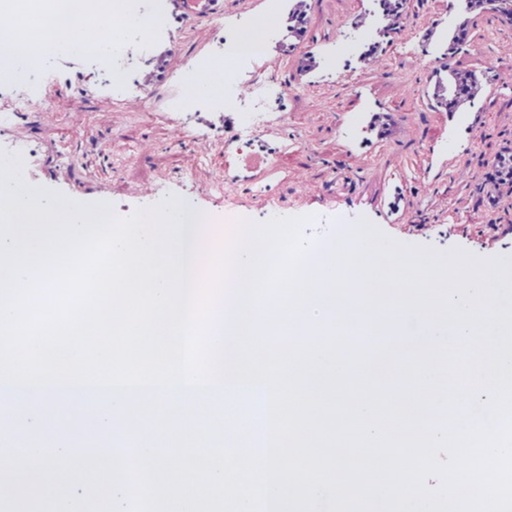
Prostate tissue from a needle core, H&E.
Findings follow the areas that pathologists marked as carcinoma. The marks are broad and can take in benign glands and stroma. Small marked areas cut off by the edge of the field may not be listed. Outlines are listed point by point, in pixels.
Adenocarcinoma of the prostate, Gleason pattern 4 in about 20% of the tissue.
No cribriform glands.
Pattern 4:
(412, 0) (336, 0) (332, 31) (310, 48) (307, 60) (284, 82) (281, 98) (294, 111) (311, 115) (341, 98) (362, 94) (404, 43)
(511, 0) (438, 0) (443, 17) (434, 26) (434, 62) (421, 91) (425, 115) (448, 135) (472, 128) (477, 119) (468, 64) (486, 30) (511, 60)